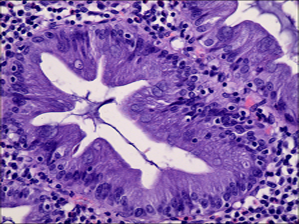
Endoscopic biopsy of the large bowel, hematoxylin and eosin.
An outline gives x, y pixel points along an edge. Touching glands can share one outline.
Impression: serrated adenoma.
Epithelium:
0,63 0,145 33,150 51,185 96,213 210,214 261,175 259,152 208,119 197,74 152,42 51,23
183,0 183,6 197,18 197,30 210,49 222,48 223,57 241,67 242,79 271,98 288,123 298,125 298,73 276,62 283,53 275,38 249,20 228,26 224,20 236,8 236,0